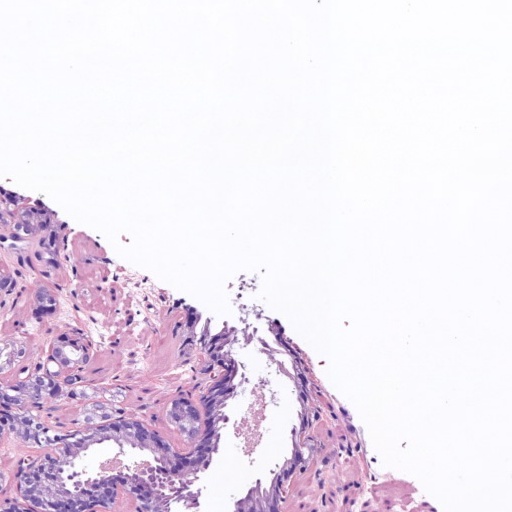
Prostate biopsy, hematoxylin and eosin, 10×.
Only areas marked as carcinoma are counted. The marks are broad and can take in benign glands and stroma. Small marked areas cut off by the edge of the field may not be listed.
Diagnosis: adenocarcinoma
Gleason pattern 4: about 25% of the tissue